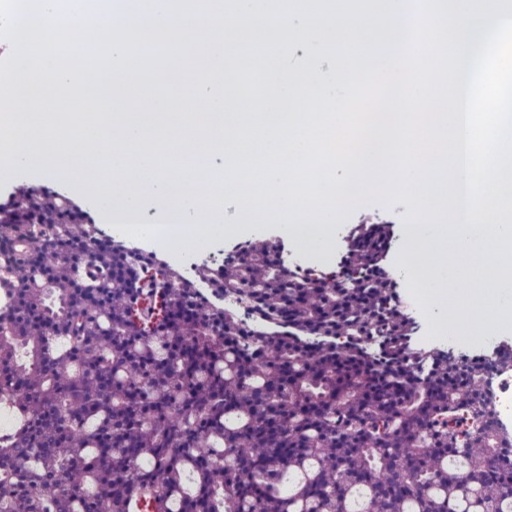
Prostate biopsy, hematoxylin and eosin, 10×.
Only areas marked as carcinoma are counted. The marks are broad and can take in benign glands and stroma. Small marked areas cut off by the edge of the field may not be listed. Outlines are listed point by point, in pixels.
Diagnosis: adenocarcinoma of the prostate
Gleason pattern 4: nearly all of the tissue
There is a cribriform component.
Pattern 4:
(0, 194) (0, 511) (511, 511) (511, 361) (415, 344) (389, 230) (190, 292) (72, 197)